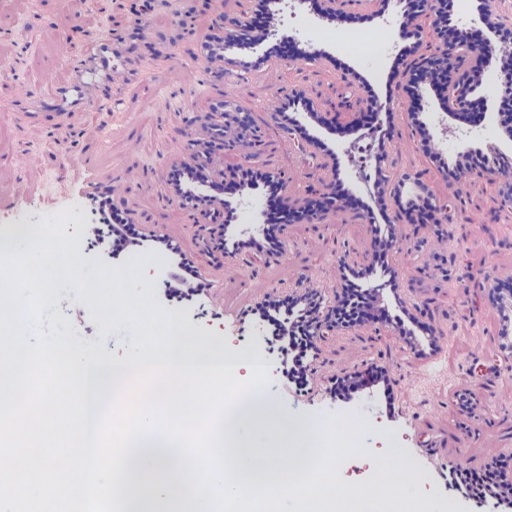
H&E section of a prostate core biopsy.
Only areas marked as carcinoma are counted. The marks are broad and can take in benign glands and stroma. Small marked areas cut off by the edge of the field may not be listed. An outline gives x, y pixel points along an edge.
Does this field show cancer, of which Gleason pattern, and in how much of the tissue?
Benign prostatic tissue; no carcinoma.